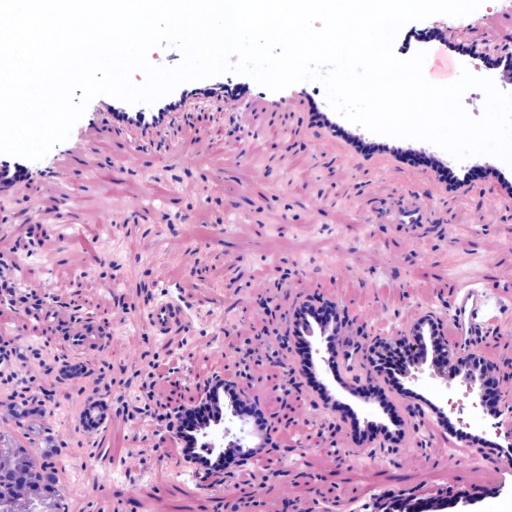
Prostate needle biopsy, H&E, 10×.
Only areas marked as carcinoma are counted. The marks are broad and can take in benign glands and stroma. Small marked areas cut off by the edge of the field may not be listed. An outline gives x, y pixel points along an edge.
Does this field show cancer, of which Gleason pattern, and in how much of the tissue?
Yes: adenocarcinoma of the prostate, Gleason pattern 4.
Pattern 4 in under 5% of the tissue.
No cribriform glands.
Pattern 4:
(0, 398) (0, 511) (71, 511) (58, 474) (63, 446) (46, 420) (45, 404) (27, 409) (17, 400)